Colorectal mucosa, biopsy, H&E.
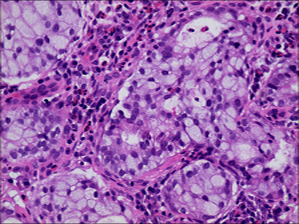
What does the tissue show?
Colorectal adenocarcinoma.